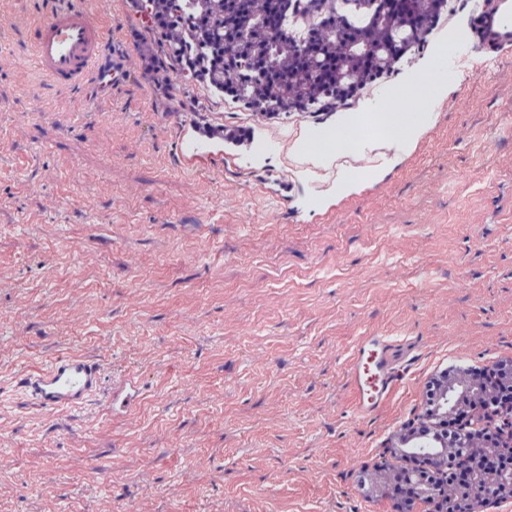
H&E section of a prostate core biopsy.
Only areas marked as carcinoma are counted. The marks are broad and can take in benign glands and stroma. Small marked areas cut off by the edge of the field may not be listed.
Prostatic adenocarcinoma, Gleason pattern 4 in about 20% of the tissue.
There is a cribriform component.